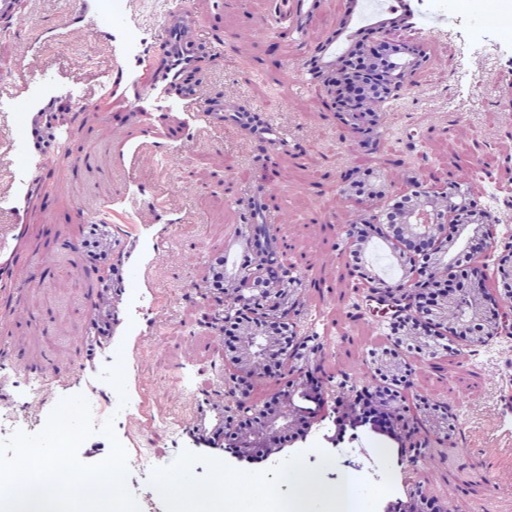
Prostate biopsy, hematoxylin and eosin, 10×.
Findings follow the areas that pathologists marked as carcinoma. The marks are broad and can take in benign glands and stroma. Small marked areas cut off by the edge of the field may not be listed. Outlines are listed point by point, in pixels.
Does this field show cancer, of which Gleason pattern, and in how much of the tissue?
Yes: adenocarcinoma of the prostate, Gleason patterns 3 and 4.
Pattern 3 in about 15% and pattern 4 in under 5% of the tissue.
Pattern 3:
511,149 469,188 391,186 368,165 343,181 346,253 373,304 354,373 445,444 477,435 491,399 511,396 511,349 471,348 511,345
Pattern 4:
22,0 0,0 0,118 6,112 15,88 11,65 6,54 21,23 19,12 24,6